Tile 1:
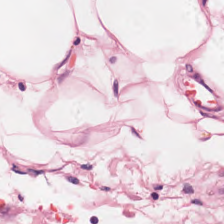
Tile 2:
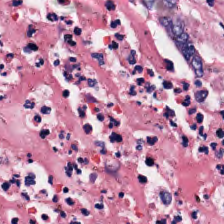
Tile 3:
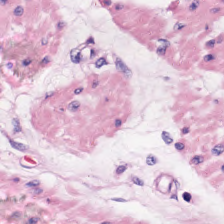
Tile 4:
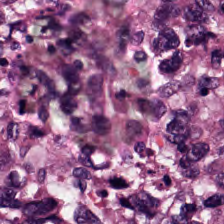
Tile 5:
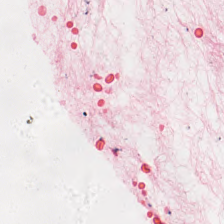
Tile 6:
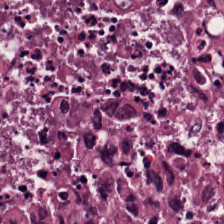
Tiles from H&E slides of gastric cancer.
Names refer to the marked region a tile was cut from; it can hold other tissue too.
Tile 1: adipose tissue.
Tile 2: debris.
Tile 3: muscle.
Tile 4: tumor epithelium.
Tile 5: mucus.
Tile 6: debris.